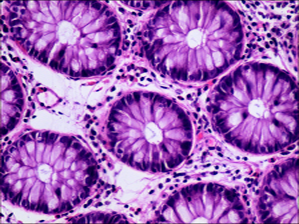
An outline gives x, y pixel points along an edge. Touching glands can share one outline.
Endoscopic biopsy of the large bowel, hematoxylin and eosin.
Findings: benign colorectal glands without dysplasia.
Crypts:
0,63 0,137 16,124 23,99 16,77 6,65
26,133 9,144 0,158 0,191 6,199 26,209 45,213 70,210 88,195 95,182 95,160 73,136 47,130
11,0 11,31 25,54 71,76 91,76 111,64 119,26 100,0
117,100 107,125 112,153 134,168 171,170 187,156 191,124 178,105 149,91
143,36 150,66 187,81 215,77 239,59 243,48 239,17 223,0 173,0 155,14
151,223 251,223 251,217 231,189 197,183 164,200
250,61 215,86 211,123 227,142 242,150 275,153 298,139 298,85 273,65
297,158 288,158 275,165 264,177 259,191 262,223 298,223